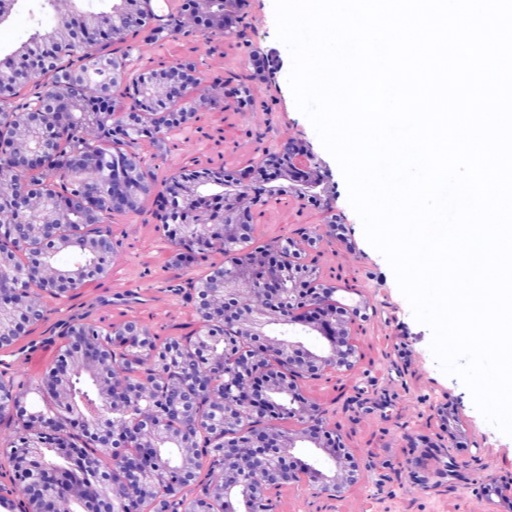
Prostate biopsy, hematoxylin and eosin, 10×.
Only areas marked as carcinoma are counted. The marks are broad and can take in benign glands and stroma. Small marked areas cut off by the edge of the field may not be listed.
Adenocarcinoma of the prostate, Gleason pattern 4 in nearly all of the tissue.
No cribriform glands.